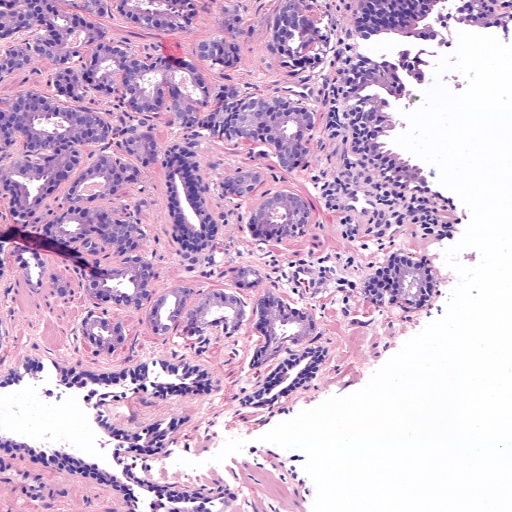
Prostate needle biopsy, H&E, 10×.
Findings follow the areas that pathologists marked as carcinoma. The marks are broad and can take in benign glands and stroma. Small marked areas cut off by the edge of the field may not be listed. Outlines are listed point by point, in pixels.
Adenocarcinoma of the prostate, Gleason pattern 4 in about 20% and pattern 3 in about 15% of the tissue.
Pattern 4:
(0, 0) (0, 37) (37, 34) (0, 54) (0, 83) (43, 59) (58, 66) (50, 88) (17, 94) (10, 106) (0, 103) (6, 150) (0, 161) (0, 191) (8, 215) (19, 224) (39, 217) (51, 204) (36, 213) (76, 173) (86, 156) (85, 144) (111, 141) (125, 156) (152, 163) (160, 149) (153, 132) (115, 128) (131, 112) (168, 110) (180, 126) (209, 129) (229, 142) (260, 141) (286, 172) (308, 151) (319, 117) (311, 97) (304, 92) (254, 94) (220, 80) (243, 59) (239, 41) (258, 29) (245, 23) (238, 5) (217, 8) (207, 33) (186, 58) (161, 58) (147, 66) (89, 19) (109, 13) (107, 0)
Pattern 3:
(62, 187) (62, 207) (47, 221) (47, 236) (58, 244) (77, 244) (96, 236) (106, 246) (106, 261) (88, 279) (90, 309) (82, 322) (85, 343) (96, 354) (124, 355) (122, 350) (141, 334) (162, 336) (181, 325) (192, 336) (220, 329) (224, 340) (256, 328) (259, 341) (247, 363) (255, 370) (319, 332) (322, 312) (293, 305) (264, 274) (267, 250) (308, 235) (315, 223) (316, 208) (303, 191) (283, 185) (256, 199) (247, 216) (246, 253) (221, 283) (199, 290) (184, 286) (159, 296) (153, 290) (159, 267) (136, 256) (146, 239) (145, 226) (136, 219) (93, 208) (141, 177) (137, 168) (100, 150) (87, 156)